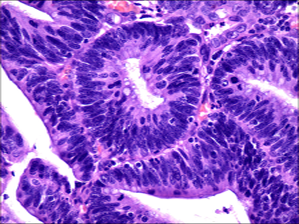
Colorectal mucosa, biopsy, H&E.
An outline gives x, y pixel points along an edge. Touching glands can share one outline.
Impression: colorectal adenocarcinoma.
Tumor:
0,0 0,63 78,179 72,189 32,159 19,184 28,212 43,223 132,223 101,187 201,198 236,181 254,199 250,223 298,223 298,43 283,48 270,36 239,46 211,79 224,110 197,143 120,168 112,157 125,148 145,155 185,131 200,92 196,41 170,45 170,26 151,22 96,38 98,0
8,126 5,127 0,126 0,176 1,177 4,177 7,173 5,167 8,165 2,159 3,153 5,151 9,152 22,145 22,140 20,135